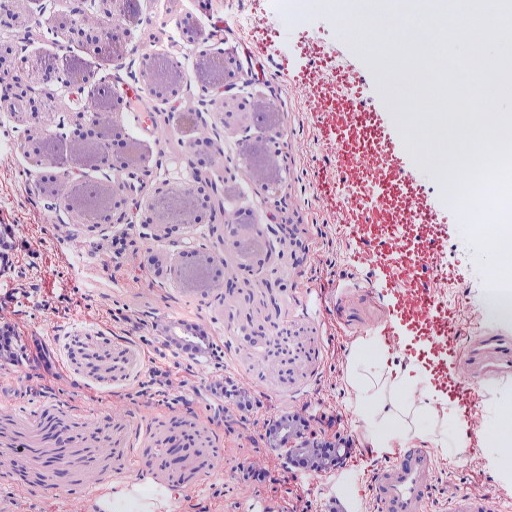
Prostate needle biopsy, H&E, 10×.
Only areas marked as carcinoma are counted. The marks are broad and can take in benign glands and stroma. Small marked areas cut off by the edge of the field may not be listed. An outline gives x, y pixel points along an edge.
Diagnosis: prostatic adenocarcinoma
Gleason pattern 3: about 10% of the tissue
Pattern 3:
(0, 205) (0, 275) (3, 275) (8, 268) (9, 258) (12, 256) (22, 259) (31, 274) (30, 280) (25, 285) (13, 287) (3, 294) (2, 304) (7, 311) (0, 327) (0, 361) (10, 368) (27, 368) (33, 378) (46, 379) (54, 384) (66, 384) (65, 377) (53, 364) (49, 345) (43, 334) (36, 329) (28, 330) (27, 335) (20, 319) (28, 313) (49, 314) (57, 310) (56, 300) (42, 292) (43, 275) (40, 263) (44, 255) (38, 251) (36, 242) (32, 241) (18, 222) (11, 218) (7, 209)
(149, 324) (150, 333) (157, 343) (184, 356) (200, 359) (213, 368) (202, 381) (201, 391) (214, 405) (231, 407) (249, 423) (271, 428) (263, 442) (263, 448) (279, 456) (278, 466) (267, 470) (238, 464) (233, 471) (239, 479) (257, 489) (272, 506) (272, 511) (303, 511) (301, 494) (291, 477) (298, 471) (311, 472) (314, 475) (316, 489) (329, 510) (342, 508) (332, 478) (350, 463) (355, 455) (355, 445) (350, 438) (338, 433) (341, 420) (336, 421) (333, 417) (320, 413) (315, 416) (303, 416) (299, 413) (277, 415) (274, 408) (249, 394) (245, 384) (238, 381) (219, 357) (215, 356) (211, 344) (213, 336) (200, 321) (191, 317) (166, 316)